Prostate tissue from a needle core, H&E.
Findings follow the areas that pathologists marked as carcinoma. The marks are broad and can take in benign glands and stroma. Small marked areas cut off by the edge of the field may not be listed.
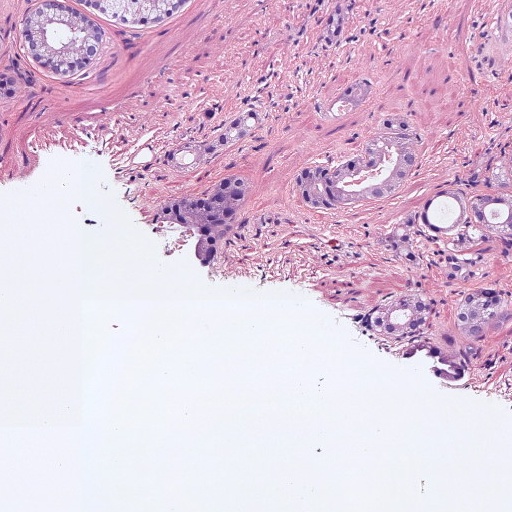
Prostatic adenocarcinoma, Gleason pattern 3 in about 10% of the tissue.